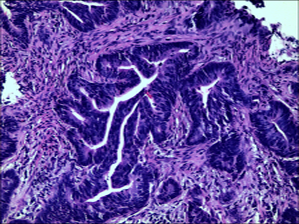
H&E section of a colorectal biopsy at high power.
Impression: colorectal adenocarcinoma.